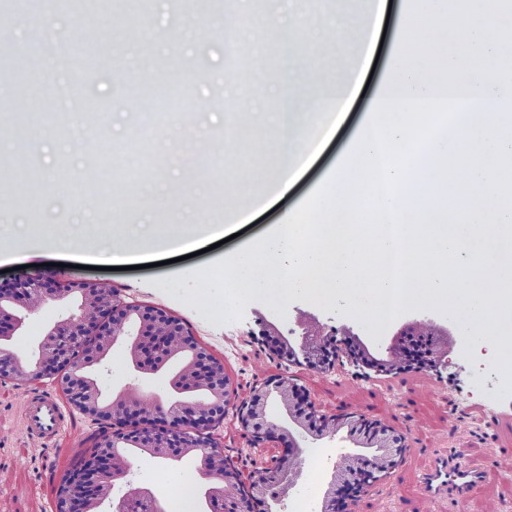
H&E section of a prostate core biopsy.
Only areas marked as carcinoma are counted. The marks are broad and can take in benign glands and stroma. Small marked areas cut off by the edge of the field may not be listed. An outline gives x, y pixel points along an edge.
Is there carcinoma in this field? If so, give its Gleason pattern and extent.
No carcinoma. Benign prostate.